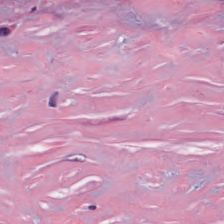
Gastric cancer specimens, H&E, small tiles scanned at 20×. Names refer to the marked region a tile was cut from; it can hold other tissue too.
Region of stroma.
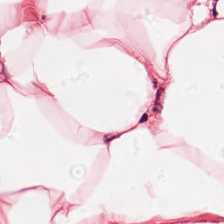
Region of adipose tissue.
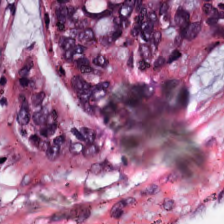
Region of tumor epithelium.
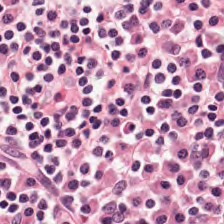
Region of lymphocyte aggregate.